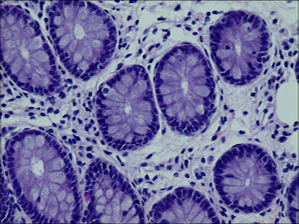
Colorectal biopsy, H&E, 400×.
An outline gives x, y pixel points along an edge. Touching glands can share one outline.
Crypts:
0,6 0,65 23,89 37,94 52,91 59,76 38,24 19,6
12,136 7,146 8,176 19,206 32,223 79,223 81,200 61,144 42,130 23,130
54,0 47,8 50,38 69,72 87,80 105,66 114,49 112,19 84,0
93,158 86,173 87,223 143,223 143,208 126,177 113,166
126,65 100,85 96,113 106,143 135,149 155,134 157,113 146,71 139,65
207,200 188,187 172,191 153,211 154,223 218,223
179,46 158,64 155,90 168,124 190,132 209,121 214,82 205,56 193,46
230,11 212,27 211,57 226,79 243,84 260,72 261,58 268,49 264,21 251,12
236,144 224,152 214,166 216,188 231,208 259,211 274,197 278,182 275,164 264,150 251,144
Findings: benign colorectal glands without dysplasia.